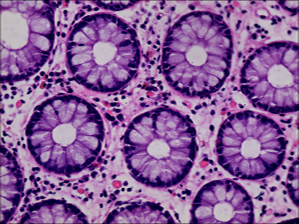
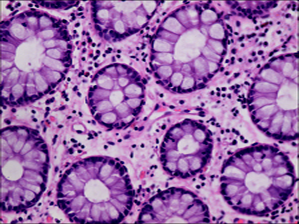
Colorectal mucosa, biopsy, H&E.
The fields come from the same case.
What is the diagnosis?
Bland colorectal crypts without dysplasia.